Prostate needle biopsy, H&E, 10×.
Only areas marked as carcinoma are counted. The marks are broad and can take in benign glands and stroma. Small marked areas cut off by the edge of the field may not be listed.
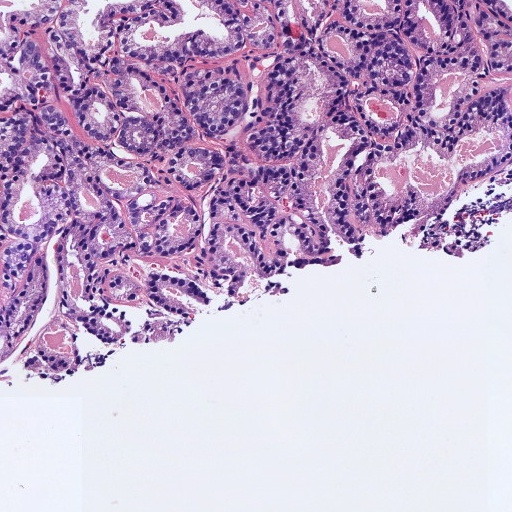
Adenocarcinoma of the prostate, Gleason pattern 3 in nearly all of the tissue.